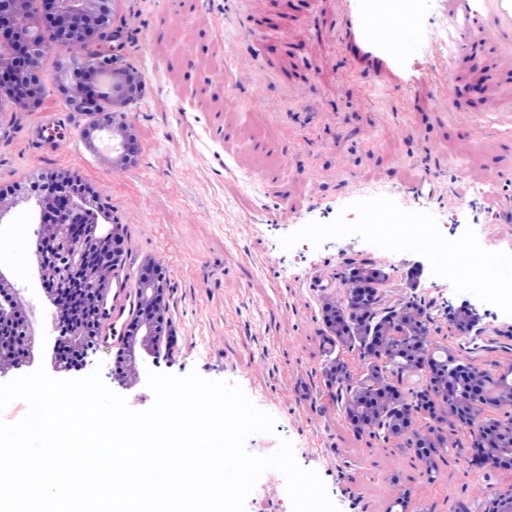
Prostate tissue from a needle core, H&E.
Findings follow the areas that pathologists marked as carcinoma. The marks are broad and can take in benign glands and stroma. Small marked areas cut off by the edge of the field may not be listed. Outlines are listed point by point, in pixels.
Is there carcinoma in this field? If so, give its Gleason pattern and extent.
Yes: prostatic adenocarcinoma, Gleason patterns 4 and 3.
Pattern 4 in about 20% and pattern 3 in about 5% of the tissue.
No cribriform glands.
Pattern 4:
36,0 0,0 0,33 8,44 8,52 0,56 0,152 6,114 35,115 47,105 44,76 49,37 38,17
341,269 309,309 307,384 318,410 351,442 389,443 430,461 426,485 382,511 511,511 511,354 471,357 434,316 398,302 390,275
Pattern 3:
40,0 55,43 56,95 82,121 93,168 137,171 143,162 143,146 129,113 145,94 143,71 125,56 97,49 90,39 113,19 113,0